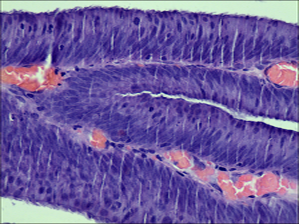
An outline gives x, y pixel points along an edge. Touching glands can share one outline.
Colorectal biopsy, H&E, 400×.
Impression: high-grade dysplasia (intraepithelial neoplasia).
Glands:
(0, 13) (0, 66) (50, 55) (62, 75) (51, 90) (0, 85) (0, 195) (106, 223) (298, 223) (298, 200) (228, 200) (88, 139) (98, 127) (160, 155) (191, 151) (221, 173) (298, 178) (298, 86) (263, 73) (298, 59) (298, 25) (116, 6)